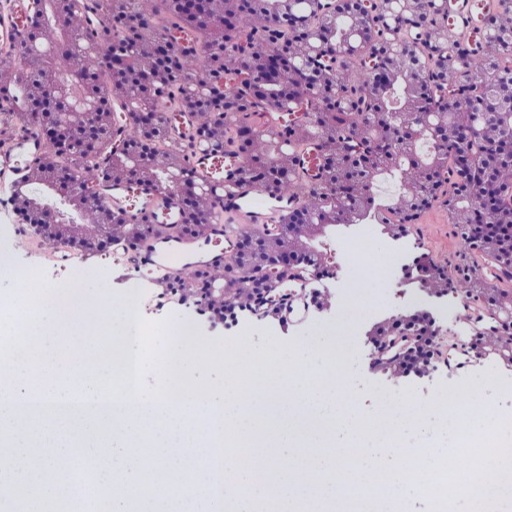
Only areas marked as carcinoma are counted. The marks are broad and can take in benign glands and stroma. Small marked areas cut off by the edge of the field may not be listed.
Prostate tissue from a needle core, H&E.
Prostatic adenocarcinoma, Gleason pattern 4 in nearly all of the tissue.